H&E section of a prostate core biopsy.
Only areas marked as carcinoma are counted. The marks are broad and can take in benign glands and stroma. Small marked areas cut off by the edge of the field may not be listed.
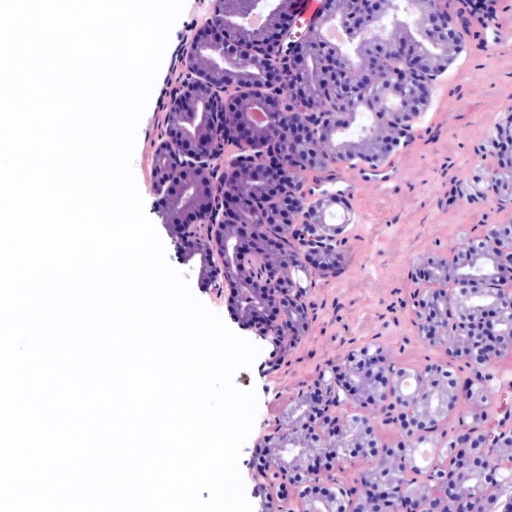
Diagnosis: adenocarcinoma of the prostate
Gleason pattern 4: about 75% of the tissue